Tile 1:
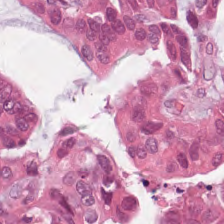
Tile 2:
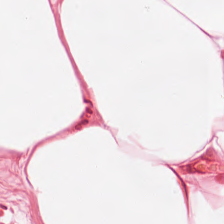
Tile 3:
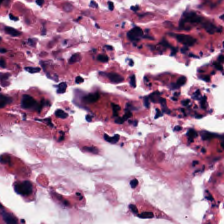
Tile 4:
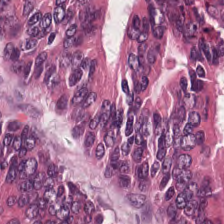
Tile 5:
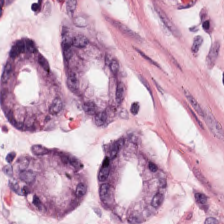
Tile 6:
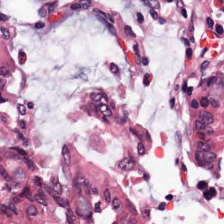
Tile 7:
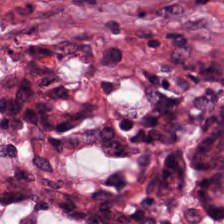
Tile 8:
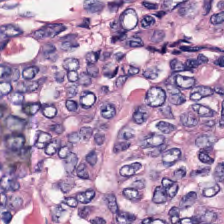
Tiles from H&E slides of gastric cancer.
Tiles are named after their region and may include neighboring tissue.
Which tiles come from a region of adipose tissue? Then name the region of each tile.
Tile 2.
Tile 1: tumor epithelium.
Tile 2: adipose tissue.
Tile 3: debris.
Tile 4: tumor epithelium.
Tile 5: tumor epithelium.
Tile 6: tumor epithelium.
Tile 7: tumor epithelium.
Tile 8: tumor epithelium.